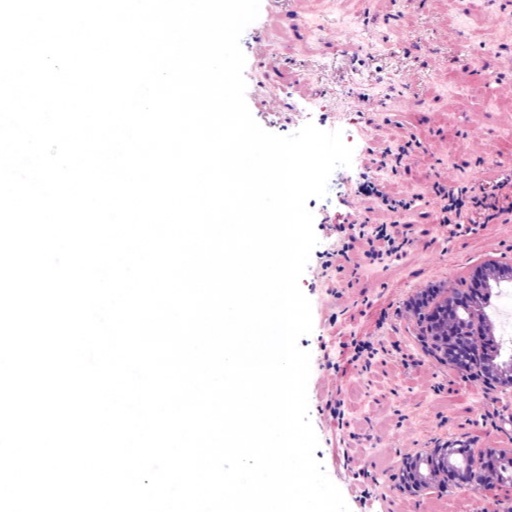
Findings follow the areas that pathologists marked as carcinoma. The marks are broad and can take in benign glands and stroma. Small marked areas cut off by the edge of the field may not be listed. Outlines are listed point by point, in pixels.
H&E section of a prostate core biopsy.
Adenocarcinoma, Gleason pattern 4 in about 5% of the tissue.
No cribriform glands.
Pattern 4:
(393, 467) (398, 488) (410, 498) (446, 495) (486, 485) (499, 485) (511, 491) (511, 451) (495, 446) (479, 451) (470, 438) (440, 439) (432, 443) (429, 451) (412, 449)